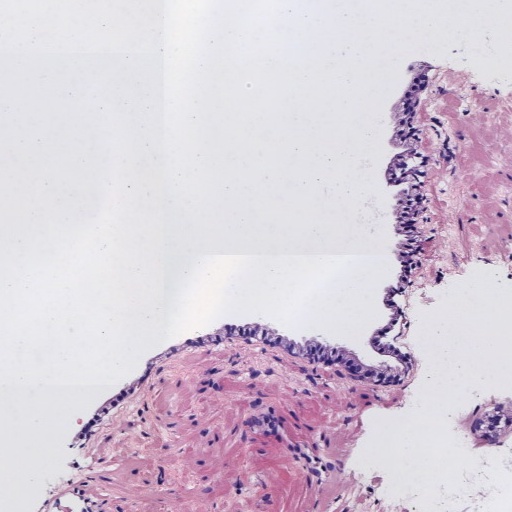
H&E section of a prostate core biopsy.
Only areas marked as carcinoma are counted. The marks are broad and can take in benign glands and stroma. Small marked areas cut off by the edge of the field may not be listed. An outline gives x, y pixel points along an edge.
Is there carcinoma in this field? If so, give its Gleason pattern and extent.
No carcinoma. Benign prostate.